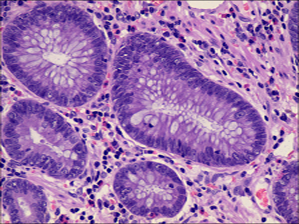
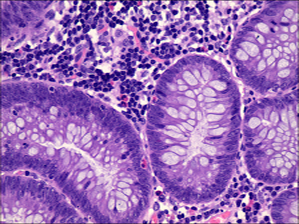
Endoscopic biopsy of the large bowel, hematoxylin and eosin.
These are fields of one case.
Diagnosis: low-grade intraepithelial neoplasia.